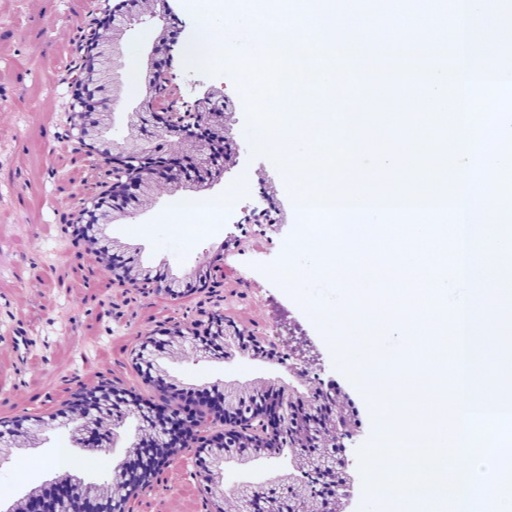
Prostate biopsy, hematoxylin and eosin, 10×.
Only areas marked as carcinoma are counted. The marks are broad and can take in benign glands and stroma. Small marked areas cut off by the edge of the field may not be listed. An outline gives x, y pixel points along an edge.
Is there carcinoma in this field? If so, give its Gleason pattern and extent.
No carcinoma. Benign prostate.